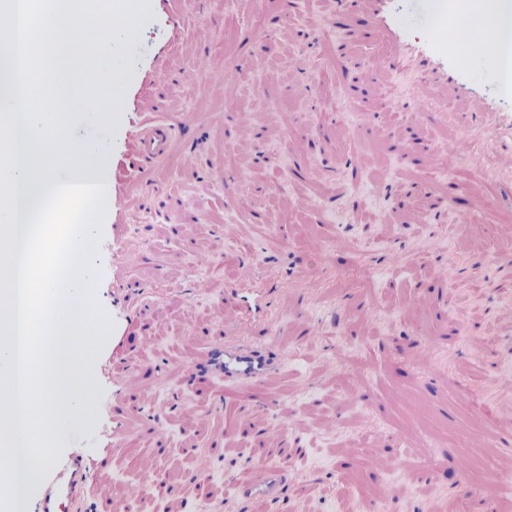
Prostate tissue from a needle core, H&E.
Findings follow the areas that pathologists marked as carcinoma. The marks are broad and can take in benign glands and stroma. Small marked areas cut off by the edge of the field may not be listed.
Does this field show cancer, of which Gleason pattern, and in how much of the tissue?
No carcinoma. Benign prostate.